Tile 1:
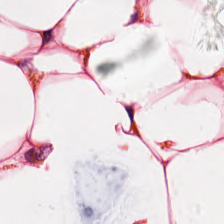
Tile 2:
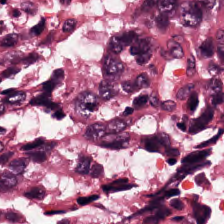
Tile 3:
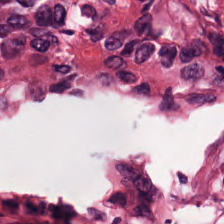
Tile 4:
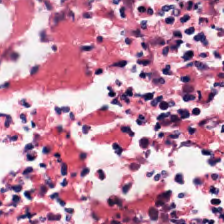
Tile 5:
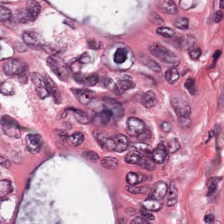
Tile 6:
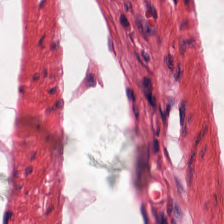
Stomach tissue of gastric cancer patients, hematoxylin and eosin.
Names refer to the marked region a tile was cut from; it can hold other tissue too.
Tile 1: adipose tissue.
Tile 2: tumor epithelium.
Tile 3: tumor epithelium.
Tile 4: debris.
Tile 5: tumor epithelium.
Tile 6: muscle.